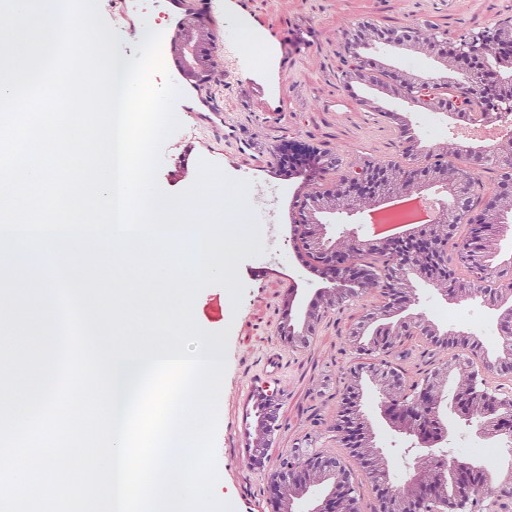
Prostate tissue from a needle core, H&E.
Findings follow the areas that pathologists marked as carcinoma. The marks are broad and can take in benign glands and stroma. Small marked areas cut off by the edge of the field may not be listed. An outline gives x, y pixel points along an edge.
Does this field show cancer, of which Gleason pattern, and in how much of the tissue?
Yes: prostatic adenocarcinoma, Gleason patterns 3 and 4.
Pattern 3 in about 65% and pattern 4 in under 5% of the tissue.
Pattern 3:
256,387 247,408 243,450 247,469 266,473 271,479 265,511 295,511 297,501 305,502 305,511 360,511 348,467 333,452 320,452 271,469 269,454 281,423 280,406 271,389
511,17 470,44 383,19 334,31 325,47 341,93 388,127 395,151 330,189 322,177 345,167 346,149 292,137 271,162 272,175 302,183 291,247 319,285 297,332 292,277 270,270 288,287 283,348 305,355 327,316 381,295 346,338 333,426 376,511 511,501 511,396 483,383 487,373 511,376
Pattern 4:
211,0 200,0 197,9 179,28 174,43 174,54 181,74 197,85 211,80 216,66 216,16